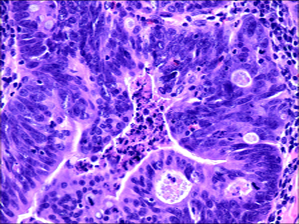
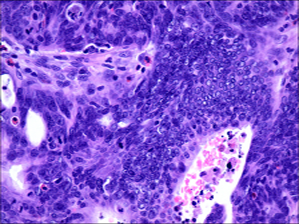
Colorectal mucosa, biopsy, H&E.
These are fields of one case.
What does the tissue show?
Colorectal adenocarcinoma.